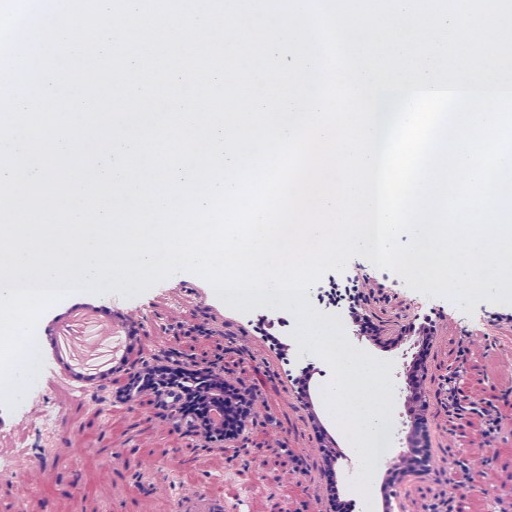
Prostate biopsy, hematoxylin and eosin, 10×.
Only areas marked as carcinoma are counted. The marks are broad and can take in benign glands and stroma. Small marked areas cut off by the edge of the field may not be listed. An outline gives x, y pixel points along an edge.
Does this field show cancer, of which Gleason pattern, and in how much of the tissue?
Benign prostatic tissue; no carcinoma.